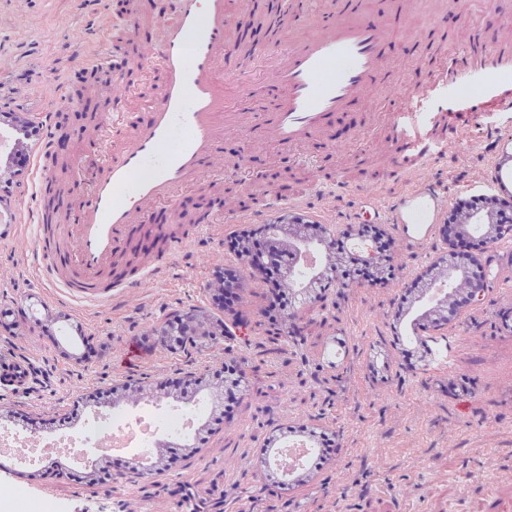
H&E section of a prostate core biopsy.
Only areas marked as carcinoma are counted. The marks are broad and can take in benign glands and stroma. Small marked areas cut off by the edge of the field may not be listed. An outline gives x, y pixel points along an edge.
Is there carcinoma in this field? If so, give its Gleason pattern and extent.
Yes: adenocarcinoma of the prostate, Gleason patterns 3 and 4.
Pattern 3 in about 15% and pattern 4 in about 10% of the tissue.
Pattern 3:
248,379 236,368 212,367 84,392 54,416 0,409 0,472 72,487 106,484 110,473 157,479 236,423
327,401 322,401 320,428 295,422 276,426 264,434 258,448 258,476 265,486 279,491 309,486 328,469 339,447 335,438 325,431
511,139 491,172 491,181 504,198 475,197 458,200 439,227 439,236 447,246 447,252 408,280 384,316 382,334 366,346 361,366 353,359 343,331 328,331 318,344 318,357 326,377 333,369 349,362 367,375 371,389 381,392 394,383 394,360 424,375 448,364 453,352 452,340 436,336 434,332 450,326 473,303 490,293 488,280 492,276 503,273 511,278 511,242 508,238 511,179 506,178 506,169 511,168
Pattern 4:
394,242 382,228 363,217 349,217 332,230 314,219 285,213 242,224 226,233 228,253 247,267 237,271 210,265 205,270 204,315 169,313 157,329 141,330 115,353 116,332 108,330 97,341 89,339 77,315 67,310 52,313 46,301 34,293 22,295 12,307 1,307 0,326 13,343 19,343 27,332 34,334 58,358 75,367 117,358 127,348 152,357 160,350 178,355 196,343 227,345 236,341 233,319 244,301 258,302 258,320 273,326 294,318 336,289 386,285 397,271
0,110 0,242 7,240 13,229 14,191 33,162 34,143 45,131 36,121